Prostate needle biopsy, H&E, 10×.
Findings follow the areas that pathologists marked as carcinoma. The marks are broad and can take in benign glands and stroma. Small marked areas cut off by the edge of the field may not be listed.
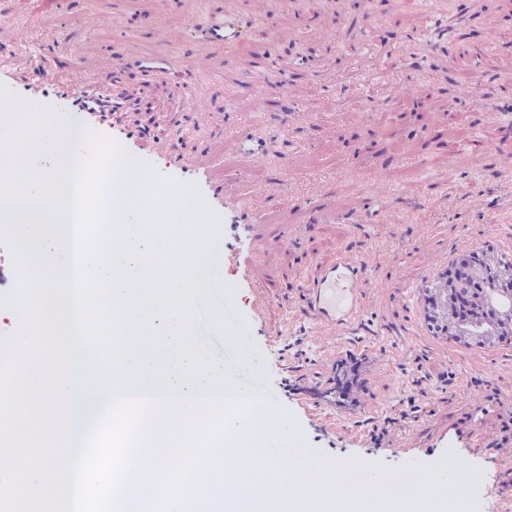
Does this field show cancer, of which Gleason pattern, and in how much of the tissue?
Yes: adenocarcinoma, Gleason pattern 4.
Pattern 4 in about 5% of the tissue.